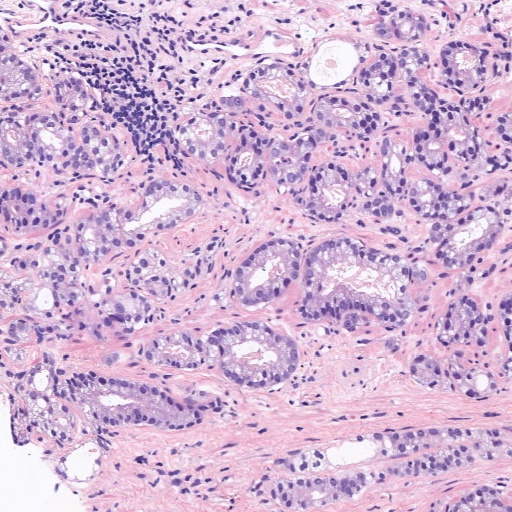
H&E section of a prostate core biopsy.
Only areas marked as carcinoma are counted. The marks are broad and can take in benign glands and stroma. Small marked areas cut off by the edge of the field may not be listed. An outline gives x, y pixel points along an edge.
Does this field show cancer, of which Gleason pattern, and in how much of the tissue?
Yes: prostatic adenocarcinoma, Gleason pattern 3.
Pattern 3 in about 70% of the tissue.
Pattern 3:
(511, 17) (370, 0) (348, 90) (309, 103) (255, 59) (195, 92) (137, 169) (0, 10) (0, 397) (19, 438) (67, 462) (143, 456) (372, 381) (511, 401) (511, 35) (479, 18)
(511, 475) (476, 477) (458, 484) (439, 485) (403, 503) (388, 504) (368, 511) (511, 511)